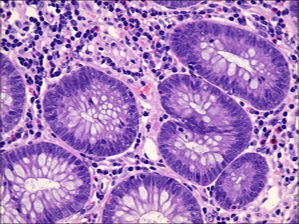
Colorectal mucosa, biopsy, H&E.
Diagnosis: low-grade intraepithelial neoplasia.